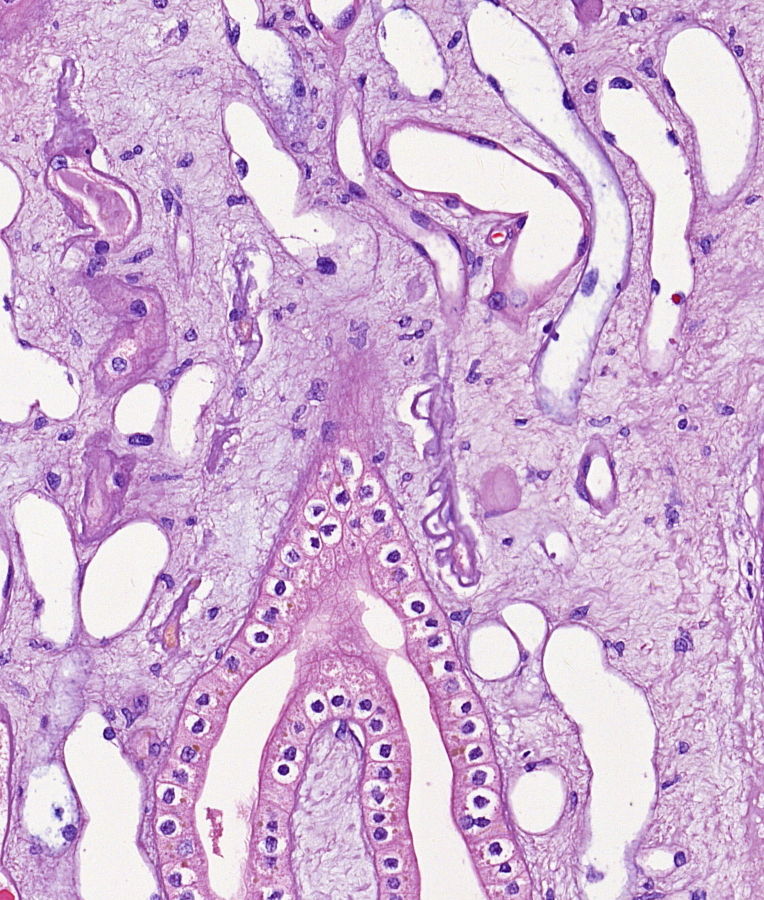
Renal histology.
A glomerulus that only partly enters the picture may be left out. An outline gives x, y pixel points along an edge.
No glomeruli in this field.